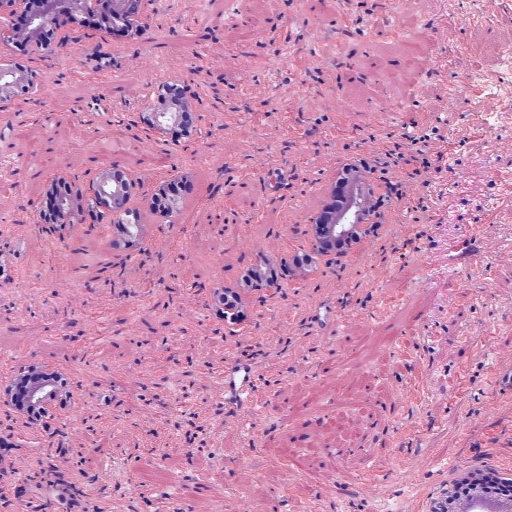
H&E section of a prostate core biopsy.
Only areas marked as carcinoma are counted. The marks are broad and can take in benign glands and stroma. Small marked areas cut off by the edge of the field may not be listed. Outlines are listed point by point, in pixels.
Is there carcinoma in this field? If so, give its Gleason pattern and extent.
Yes: adenocarcinoma, Gleason pattern 3.
Pattern 3 in about 15% of the tissue.
Pattern 3:
0,0 0,136 21,130 30,223 106,260 143,256 195,196 194,84 172,66 137,88 96,89 77,63 100,35 140,27 150,0
511,434 478,424 437,443 423,460 407,511 511,511